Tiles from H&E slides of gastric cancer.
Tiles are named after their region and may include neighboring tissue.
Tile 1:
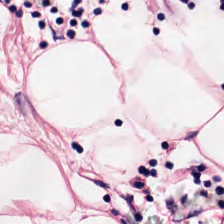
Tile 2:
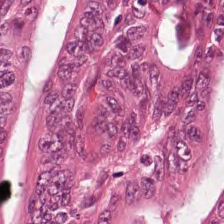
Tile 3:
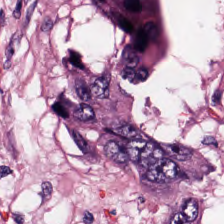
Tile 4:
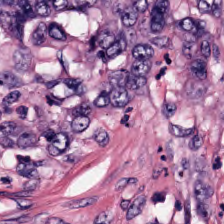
Tile 1: adipose tissue.
Tile 2: tumor epithelium.
Tile 3: tumor epithelium.
Tile 4: tumor epithelium.